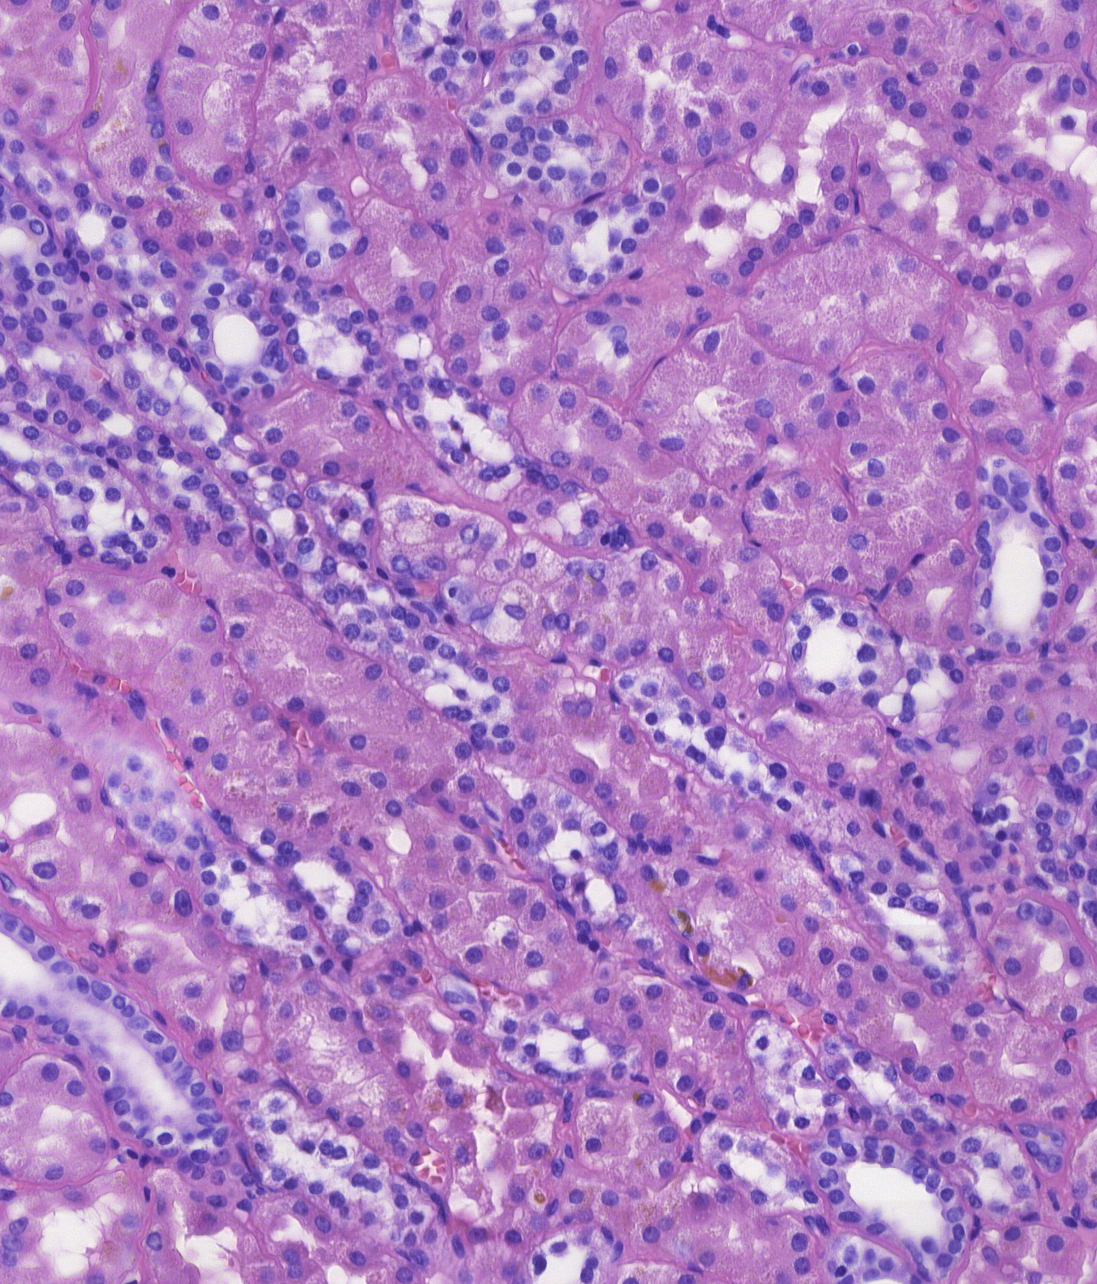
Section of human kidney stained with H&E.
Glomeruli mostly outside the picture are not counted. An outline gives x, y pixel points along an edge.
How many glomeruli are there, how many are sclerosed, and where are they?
This field holds no glomerulus.